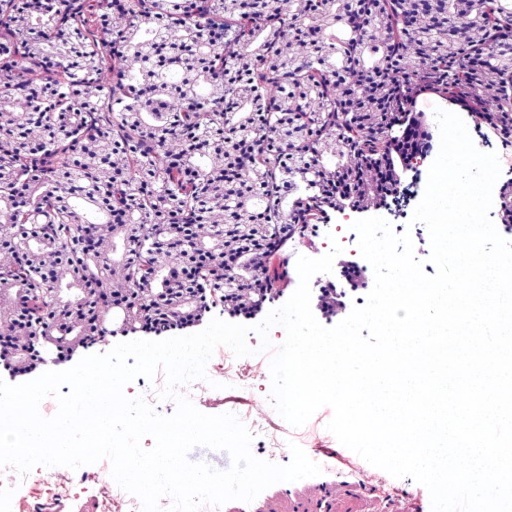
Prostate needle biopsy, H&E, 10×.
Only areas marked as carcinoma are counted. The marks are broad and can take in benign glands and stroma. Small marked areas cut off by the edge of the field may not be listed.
Adenocarcinoma, Gleason pattern 4 in about 85% of the tissue.
Cribriform pattern: absent.